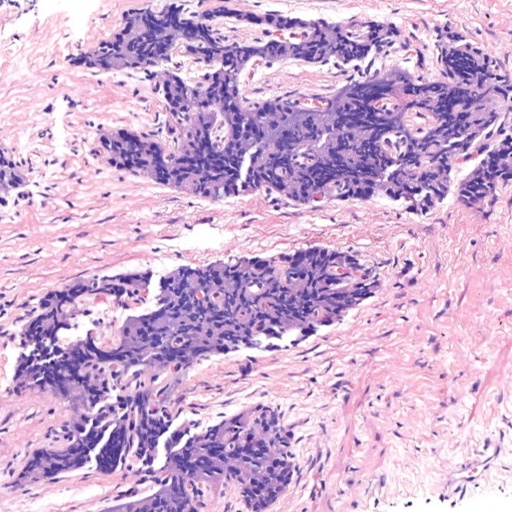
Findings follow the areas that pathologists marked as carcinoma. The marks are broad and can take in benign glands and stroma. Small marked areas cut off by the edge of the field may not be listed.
H&E section of a prostate core biopsy.
Adenocarcinoma of the prostate, Gleason pattern 5 in about 20% of the tissue.